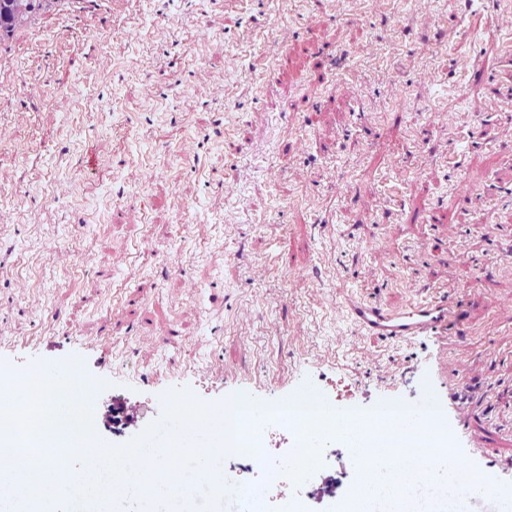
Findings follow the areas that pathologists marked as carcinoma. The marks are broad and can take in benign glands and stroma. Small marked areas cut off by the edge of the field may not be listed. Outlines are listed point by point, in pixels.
Prostate biopsy, hematoxylin and eosin, 10×.
Prostatic adenocarcinoma, Gleason pattern 5 in under 5% of the tissue.
Pattern 5:
0,28 16,32 39,30 82,0 0,0